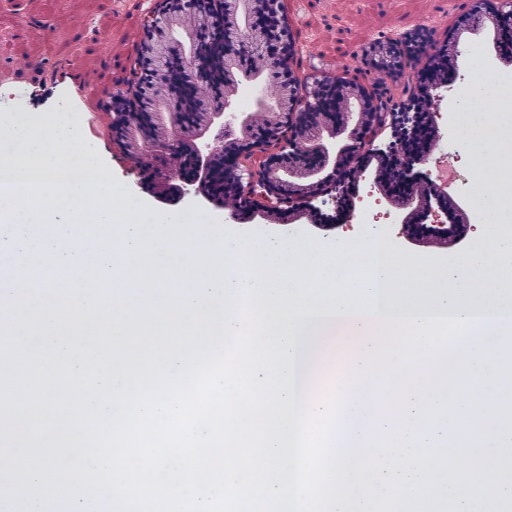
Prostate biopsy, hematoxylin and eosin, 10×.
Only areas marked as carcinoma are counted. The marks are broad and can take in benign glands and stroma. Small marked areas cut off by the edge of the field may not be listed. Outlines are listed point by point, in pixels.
Benign prostatic tissue; no carcinoma.